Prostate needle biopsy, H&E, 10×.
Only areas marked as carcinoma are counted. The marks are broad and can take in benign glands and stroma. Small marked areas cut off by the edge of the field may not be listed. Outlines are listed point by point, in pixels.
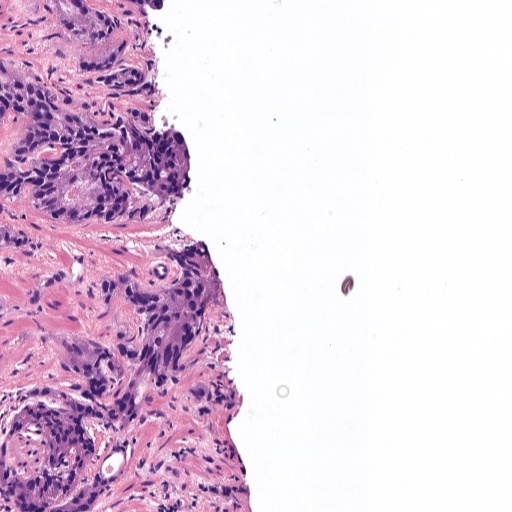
Diagnosis: adenocarcinoma of the prostate
Gleason pattern 4: nearly all of the tissue
Cribriform glands are present.
Pattern 4:
0,0 0,511 255,511 236,316 177,223 193,154 137,0